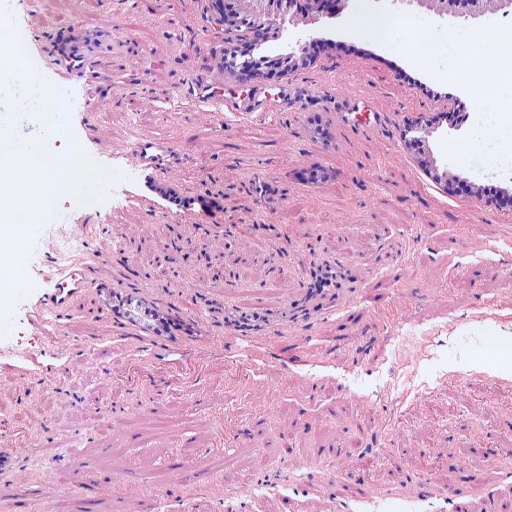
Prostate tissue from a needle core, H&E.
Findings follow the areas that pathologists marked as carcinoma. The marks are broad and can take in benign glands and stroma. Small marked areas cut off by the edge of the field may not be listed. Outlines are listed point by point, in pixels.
No carcinoma. Benign prostate.